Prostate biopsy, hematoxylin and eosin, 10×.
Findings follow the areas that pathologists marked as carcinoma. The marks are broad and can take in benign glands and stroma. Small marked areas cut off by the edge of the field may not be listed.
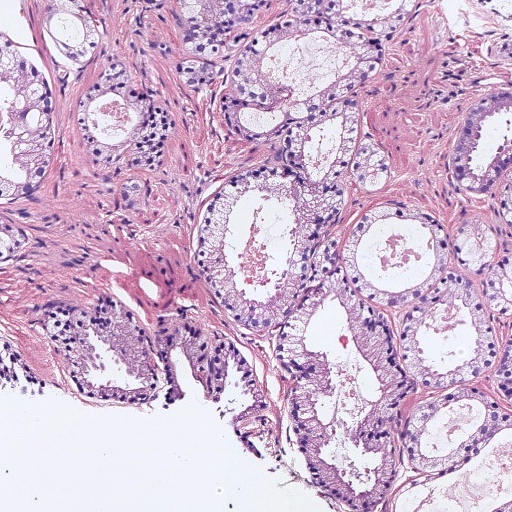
Diagnosis: prostatic adenocarcinoma
Gleason pattern 3: about 50% of the tissue